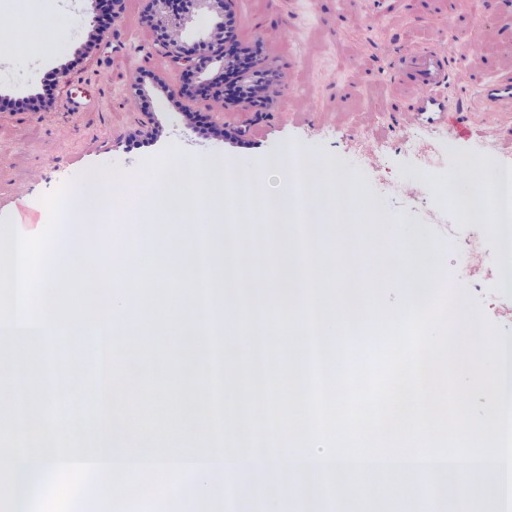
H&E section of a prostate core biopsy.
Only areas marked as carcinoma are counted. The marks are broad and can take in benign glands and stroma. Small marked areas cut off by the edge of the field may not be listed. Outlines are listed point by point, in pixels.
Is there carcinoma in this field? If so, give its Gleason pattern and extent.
No carcinoma. Benign prostate.